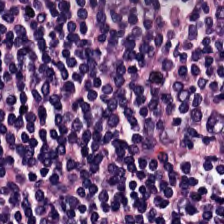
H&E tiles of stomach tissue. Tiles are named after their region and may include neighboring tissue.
Region of lymphocyte aggregate.
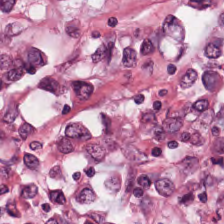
Region of tumor epithelium.